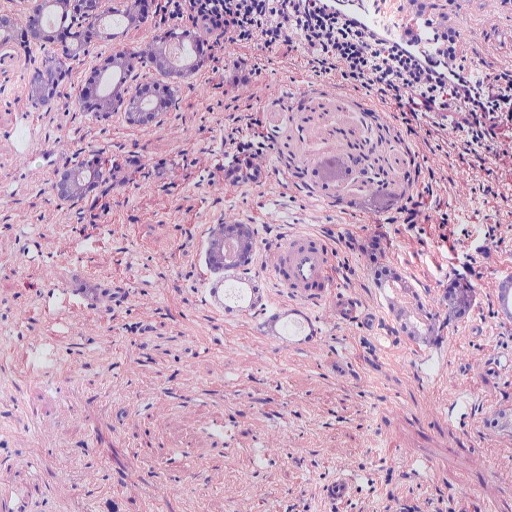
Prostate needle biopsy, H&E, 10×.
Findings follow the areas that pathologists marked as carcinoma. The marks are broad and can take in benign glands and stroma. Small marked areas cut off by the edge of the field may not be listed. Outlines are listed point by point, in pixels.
Adenocarcinoma, Gleason pattern 3 in about 20% of the tissue.
Pattern 3:
0,15 0,52 23,36 36,41 42,50 20,68 26,94 25,106 30,111 47,115 58,103 64,86 81,79 84,92 80,96 79,109 87,127 95,129 114,112 128,122 118,131 72,150 56,162 58,199 77,203 88,198 88,208 71,246 69,271 62,275 64,290 88,312 99,316 125,308 138,296 140,290 169,287 191,276 196,277 200,300 207,311 265,319 271,324 280,346 284,348 307,346 309,343 323,346 320,363 338,384 347,389 359,385 358,367 374,378 389,375 387,366 380,358 381,351 391,357 406,343 429,349 474,308 494,307 511,329 511,273 499,280 470,307 468,305 479,284 479,276 471,269 457,269 440,284 434,297 429,299 415,272 384,258 373,264 369,275 374,296 375,331 360,338 362,352 357,360 325,338 328,336 324,336 320,329 327,324 317,326 314,312 295,314 284,305 261,308 265,300 271,297 271,283 265,273 245,268 246,260 255,245 255,236 251,224 244,217 220,224 196,248 191,264 181,274 170,279 144,282 130,292 109,293 101,280 88,269 88,238 97,204 103,195 127,186 146,167 143,147 132,148 108,158 110,146 128,131 175,113 180,90 168,78 181,79 190,74 209,72 218,90 227,95 235,95 253,84 251,68 243,55 205,53 200,35 189,24 189,14 200,0 128,0 119,7 104,6 106,0 37,0 15,17